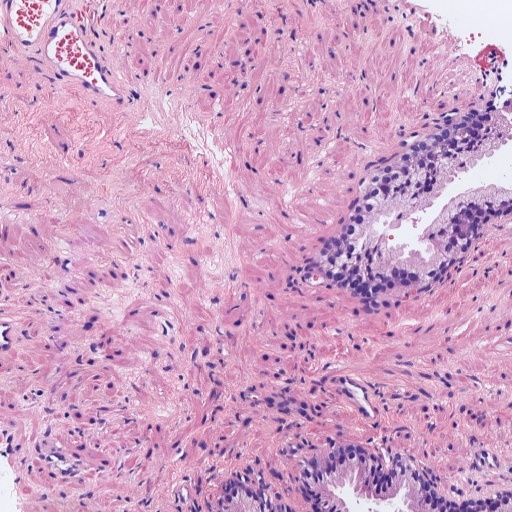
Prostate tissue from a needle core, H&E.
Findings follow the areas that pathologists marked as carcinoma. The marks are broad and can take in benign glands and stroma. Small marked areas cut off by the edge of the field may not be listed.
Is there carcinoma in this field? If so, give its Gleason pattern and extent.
Benign prostatic tissue; no carcinoma.